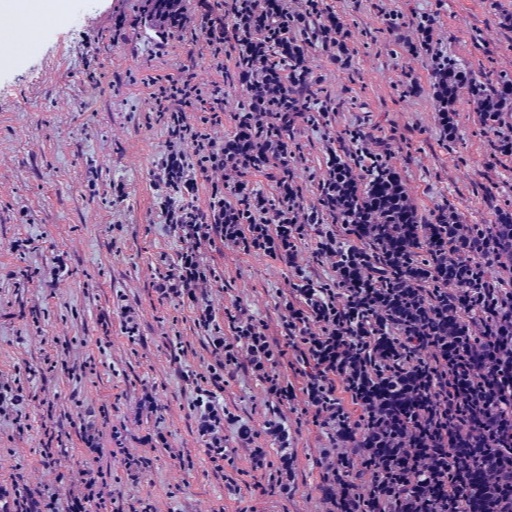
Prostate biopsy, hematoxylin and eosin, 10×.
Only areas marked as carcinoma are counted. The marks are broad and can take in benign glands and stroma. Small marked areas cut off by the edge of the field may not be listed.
Prostatic adenocarcinoma, Gleason pattern 5 in nearly all of the tissue.